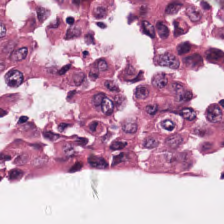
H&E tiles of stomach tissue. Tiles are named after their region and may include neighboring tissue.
Tissue class: tumor epithelium.